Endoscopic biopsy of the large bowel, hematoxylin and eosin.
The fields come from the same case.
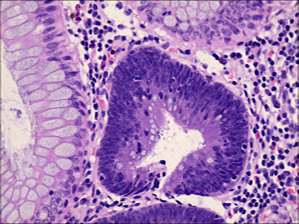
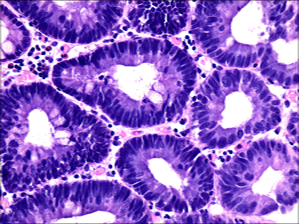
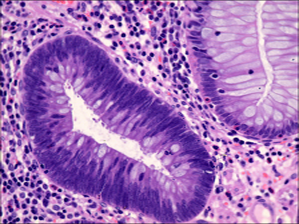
The findings are those of low-grade dysplasia (intraepithelial neoplasia).